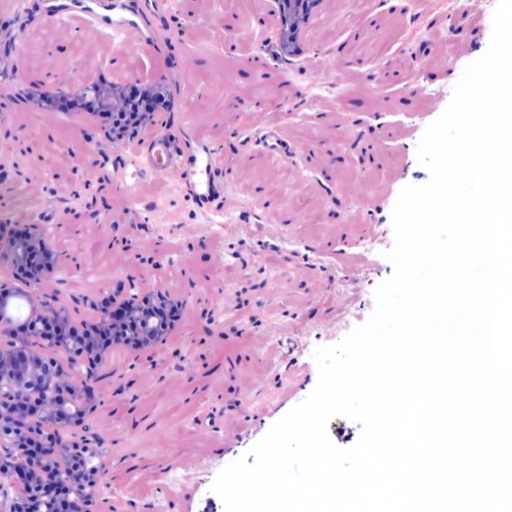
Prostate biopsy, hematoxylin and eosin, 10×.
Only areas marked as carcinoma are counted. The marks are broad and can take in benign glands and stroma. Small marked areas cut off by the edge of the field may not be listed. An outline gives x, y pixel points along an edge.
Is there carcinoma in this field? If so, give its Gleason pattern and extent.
Yes: adenocarcinoma of the prostate, Gleason pattern 4.
Pattern 4 in about 25% of the tissue.
Cribriform pattern: absent.
Pattern 4:
(0, 223) (0, 511) (95, 511) (113, 456) (102, 375) (114, 353) (171, 338) (186, 297) (137, 291) (128, 269) (85, 286) (52, 264) (38, 227)
(0, 0) (0, 124) (18, 110) (50, 110) (69, 118) (89, 119) (113, 154) (125, 157) (137, 150) (144, 137) (171, 124) (178, 114) (179, 96) (175, 87) (157, 80) (109, 83) (90, 73) (74, 73) (45, 83) (33, 82) (16, 56) (28, 22) (49, 0)